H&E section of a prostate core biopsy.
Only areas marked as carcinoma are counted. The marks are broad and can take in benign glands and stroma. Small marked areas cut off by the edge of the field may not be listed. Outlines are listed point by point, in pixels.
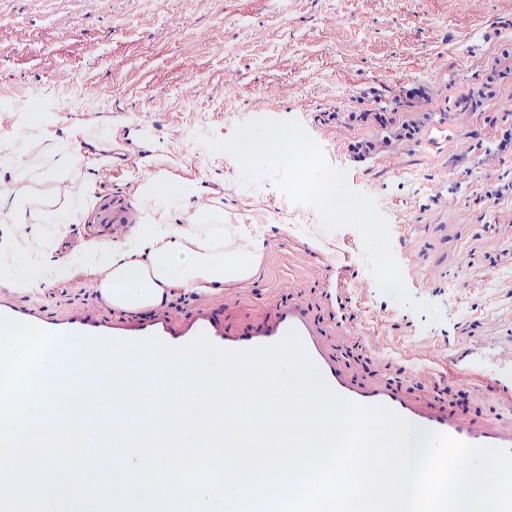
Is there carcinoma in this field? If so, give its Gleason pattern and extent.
Yes: prostatic adenocarcinoma, Gleason pattern 5.
Pattern 5 in about 20% of the tissue.
Pattern 5:
511,14 479,23 437,69 368,84 313,115 313,132 333,139 340,162 355,174 414,143 449,113 467,123 425,170 399,233 418,225 416,265 433,267 435,305 486,271 511,267